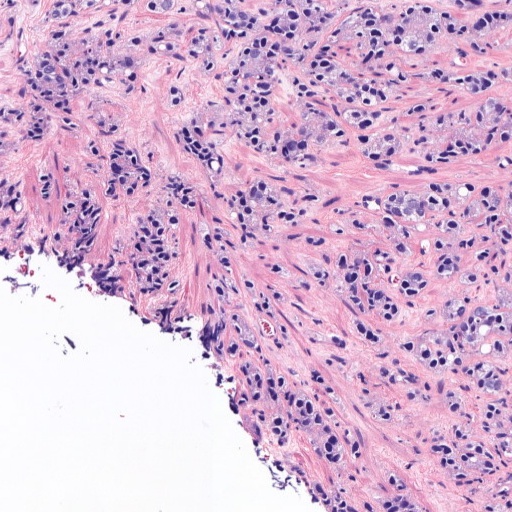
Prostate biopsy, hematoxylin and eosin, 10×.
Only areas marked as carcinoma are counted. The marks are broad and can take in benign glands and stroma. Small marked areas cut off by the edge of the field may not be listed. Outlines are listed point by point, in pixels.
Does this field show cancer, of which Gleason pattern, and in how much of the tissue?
Yes: adenocarcinoma, Gleason pattern 5.
Pattern 5 in about 55% of the tissue.
Pattern 5:
0,0 0,239 88,273 147,196 121,264 125,289 154,307 181,289 181,217 199,295 239,312 233,242 275,251 330,202 318,162 352,153 374,182 407,190 511,146 511,0 137,0 136,16 175,19 148,40 151,58 184,65 160,104 174,119 194,110 168,127 185,170 150,188 123,0
511,357 502,365 479,368 476,436 447,443 439,459 437,476 453,493 466,494 488,486 470,511 511,511